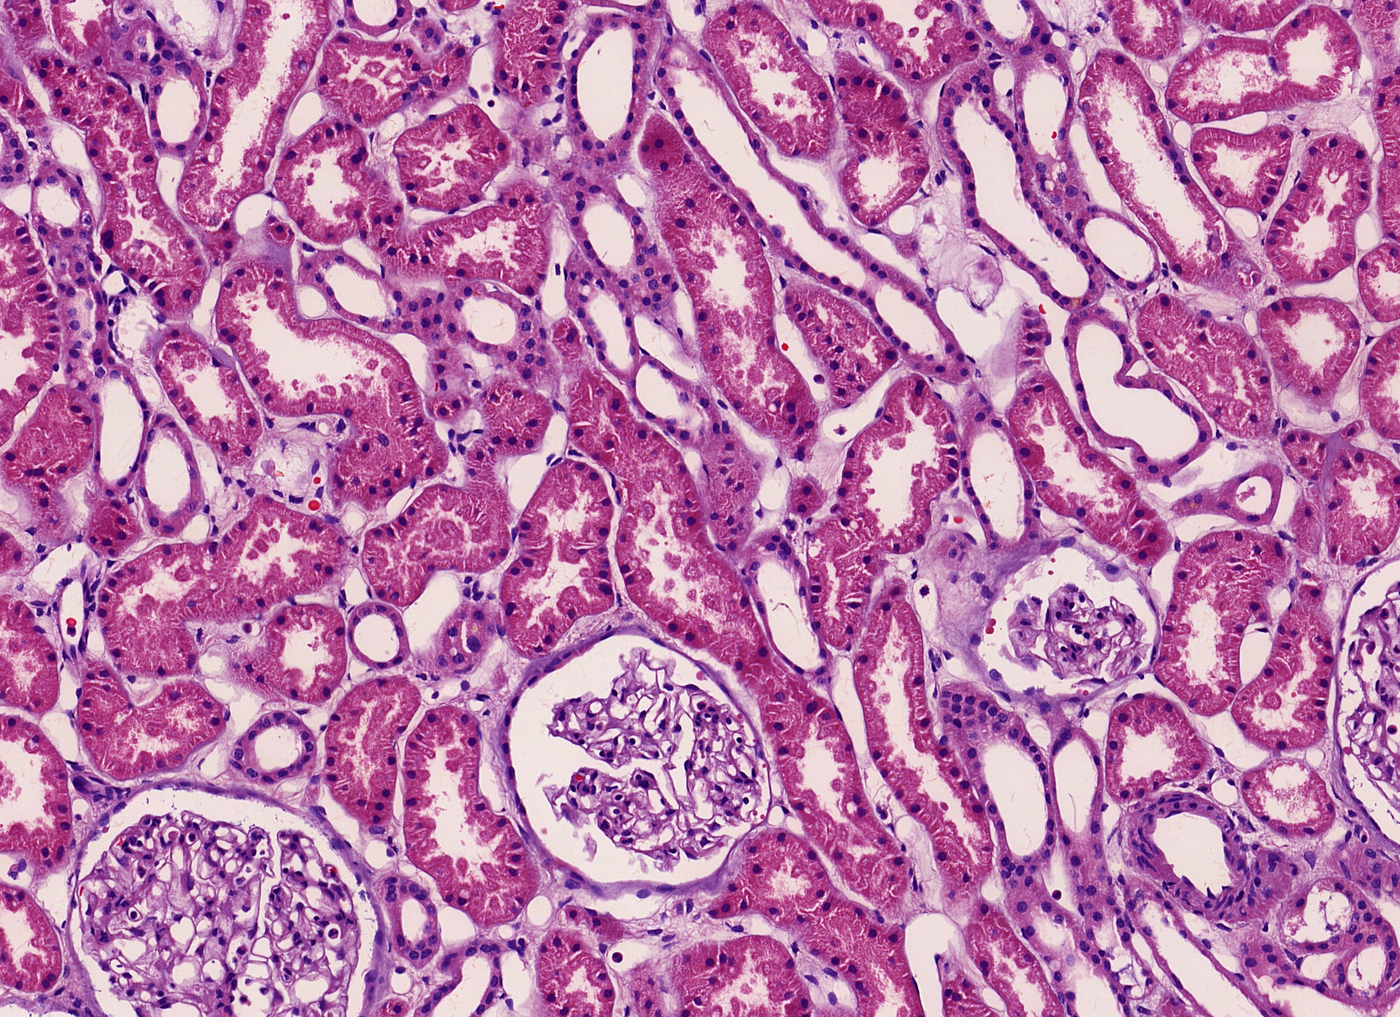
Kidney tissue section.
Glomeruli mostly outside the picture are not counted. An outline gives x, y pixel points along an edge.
Non-sclerosed glomerulus: 110,793 71,878 80,970 105,1016 374,1016 399,948 381,855 316,788 219,770 (cut by the edge)
Non-sclerosed glomerulus: 622,610 576,637 508,707 497,766 508,813 542,857 587,884 638,890 737,856 768,814 776,762 752,713 686,637
Non-sclerosed glomerulus: 1050,545 997,576 979,597 967,636 973,667 1000,693 1033,707 1069,710 1136,682 1155,653 1159,614 1148,582 1119,561 1086,547
Non-sclerosed glomerulus: 1397,536 1336,601 1311,687 1321,782 1380,849 1399,858 1399,536 (cut by the edge)
4 glomeruli, none sclerotic.